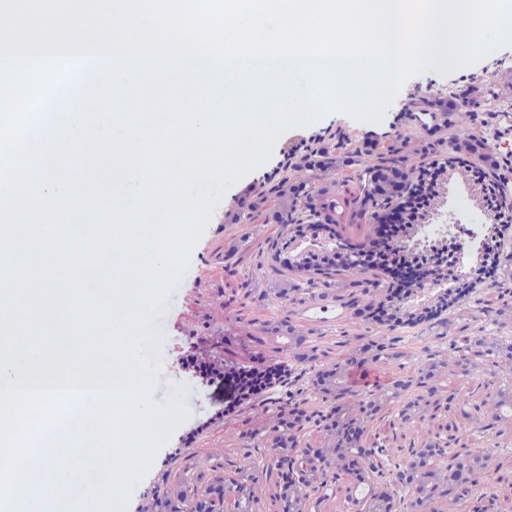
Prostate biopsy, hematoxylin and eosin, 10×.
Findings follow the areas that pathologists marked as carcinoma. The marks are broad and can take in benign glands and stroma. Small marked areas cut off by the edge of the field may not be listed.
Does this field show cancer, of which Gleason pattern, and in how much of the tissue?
Yes: adenocarcinoma of the prostate, Gleason pattern 4.
Pattern 4 in about 60% of the tissue.